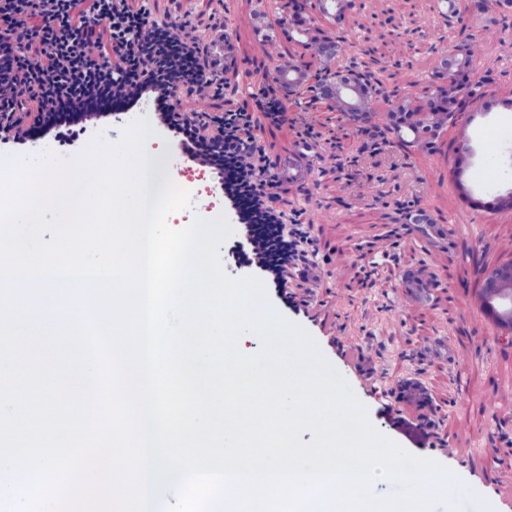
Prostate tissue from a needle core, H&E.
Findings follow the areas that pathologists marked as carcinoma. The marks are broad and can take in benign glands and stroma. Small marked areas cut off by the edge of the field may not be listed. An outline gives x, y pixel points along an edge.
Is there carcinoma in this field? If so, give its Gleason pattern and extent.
Yes: prostatic adenocarcinoma, Gleason pattern 4.
Pattern 4 in about 80% of the tissue.
Pattern 4:
0,0 21,106 255,147 511,493 511,185 470,184 474,123 511,114 511,0